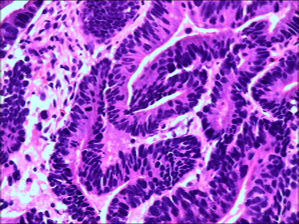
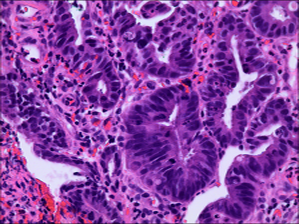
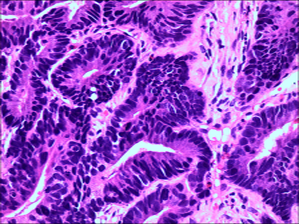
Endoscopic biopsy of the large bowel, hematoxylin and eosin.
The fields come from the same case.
Diagnosis: colorectal adenocarcinoma.